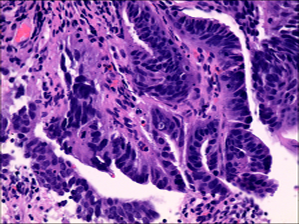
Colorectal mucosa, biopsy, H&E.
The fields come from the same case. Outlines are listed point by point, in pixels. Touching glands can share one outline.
Tumor in the picture above:
(13, 114) (12, 127) (17, 133) (15, 145) (23, 147) (25, 155) (31, 158) (39, 185) (59, 194) (68, 191) (77, 204) (78, 217) (89, 221) (99, 216) (108, 223) (149, 223) (159, 216) (146, 202) (101, 198) (73, 170) (73, 164) (57, 156) (49, 144) (40, 141) (33, 131) (34, 109) (39, 100) (26, 103)
(64, 73) (68, 89) (67, 115) (52, 117) (43, 131) (62, 150) (83, 163) (112, 176) (109, 165) (113, 160) (123, 173) (136, 182) (151, 182) (159, 188) (180, 192) (200, 191) (203, 196) (207, 193) (213, 196) (225, 194) (223, 180) (246, 192) (275, 191) (277, 185) (267, 176) (270, 167) (268, 148) (248, 129) (251, 114) (244, 84) (243, 56) (238, 38) (228, 26) (212, 18) (191, 17) (178, 6) (159, 3) (179, 40) (217, 60) (215, 79) (219, 105) (185, 132) (185, 120) (170, 110) (157, 107) (146, 114) (141, 126) (151, 146) (148, 151) (139, 153) (122, 137) (100, 132) (95, 109) (91, 105) (91, 95) (97, 93) (82, 65) (76, 71) (72, 84) (70, 75)
(112, 0) (120, 21) (117, 35) (125, 42) (134, 93) (147, 93) (161, 100) (184, 99) (194, 83) (191, 64) (183, 48) (174, 41) (147, 0)
(198, 0) (197, 8) (221, 10) (245, 34) (260, 120) (280, 132) (298, 124) (298, 0) (271, 0) (263, 40) (257, 37) (257, 7) (251, 0)
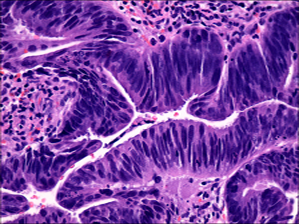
Tumor in the picture above:
(0, 0) (0, 76) (71, 94) (55, 126) (0, 157) (0, 187) (49, 189) (130, 124) (67, 176) (63, 209) (5, 223) (180, 223) (165, 185) (225, 180) (226, 223) (298, 223) (298, 0) (236, 48) (201, 24) (148, 40) (110, 0)
(0, 193) (0, 216) (15, 214) (28, 209) (26, 199) (22, 195)
Diagnosis: colorectal adenocarcinoma.